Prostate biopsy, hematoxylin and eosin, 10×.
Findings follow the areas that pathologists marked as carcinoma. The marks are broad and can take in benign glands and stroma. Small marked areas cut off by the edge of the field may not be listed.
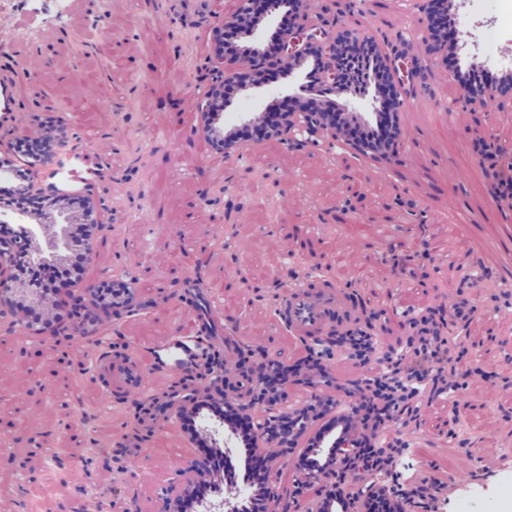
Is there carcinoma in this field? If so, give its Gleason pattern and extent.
No carcinoma. Benign prostate.